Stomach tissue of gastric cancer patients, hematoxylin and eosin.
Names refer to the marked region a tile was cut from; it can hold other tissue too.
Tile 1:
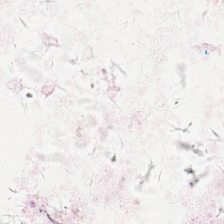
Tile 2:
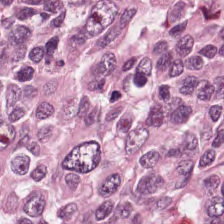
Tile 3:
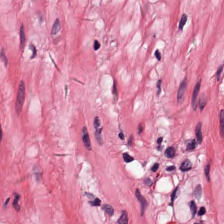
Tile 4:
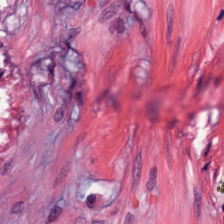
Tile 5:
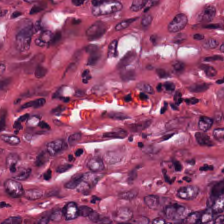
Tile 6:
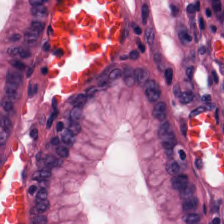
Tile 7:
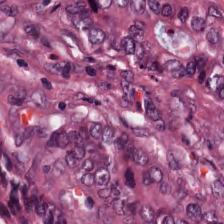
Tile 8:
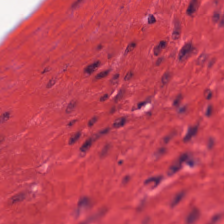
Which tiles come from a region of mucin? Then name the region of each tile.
Tile 1.
Tile 1: mucin.
Tile 2: tumor epithelium.
Tile 3: smooth muscle.
Tile 4: stroma.
Tile 5: tumor epithelium.
Tile 6: normal gastric mucosa.
Tile 7: tumor epithelium.
Tile 8: smooth muscle.